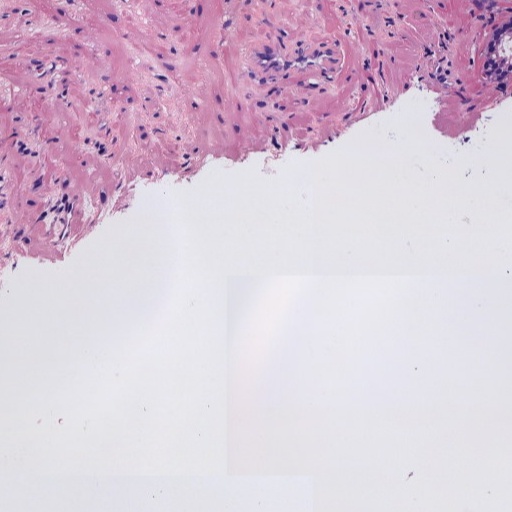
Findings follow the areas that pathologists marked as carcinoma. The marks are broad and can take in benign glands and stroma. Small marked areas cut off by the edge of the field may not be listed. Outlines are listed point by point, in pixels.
Prostate biopsy, hematoxylin and eosin, 10×.
No carcinoma. Benign prostate.